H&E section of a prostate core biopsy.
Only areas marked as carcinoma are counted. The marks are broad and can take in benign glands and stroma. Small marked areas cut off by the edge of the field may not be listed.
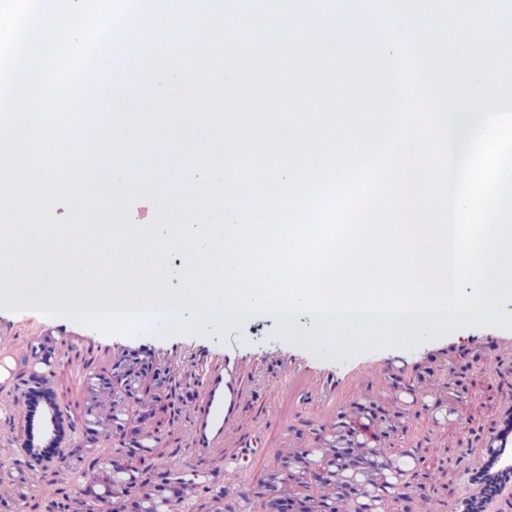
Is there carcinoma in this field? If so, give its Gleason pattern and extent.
Yes: prostatic adenocarcinoma, Gleason pattern 4.
Pattern 4 in about 80% of the tissue.
Cribriform pattern: absent.